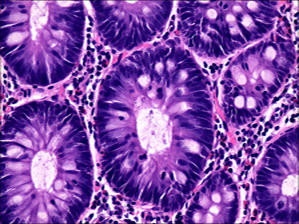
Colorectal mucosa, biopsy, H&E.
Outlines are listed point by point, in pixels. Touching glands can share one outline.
Epithelium:
(0, 0) (0, 54) (22, 82) (46, 85) (64, 78) (74, 68) (82, 43) (81, 1)
(71, 107) (30, 102) (0, 127) (0, 223) (78, 223) (94, 179) (86, 134)
(90, 0) (101, 40) (118, 50) (149, 40) (164, 27) (172, 1)
(160, 46) (123, 58) (102, 80) (95, 117) (110, 185) (127, 202) (169, 211) (183, 205) (212, 156) (212, 119) (188, 51)
(189, 45) (214, 56) (261, 37) (277, 14) (276, 0) (179, 0)
(222, 169) (212, 171) (203, 188) (195, 194) (195, 200) (183, 223) (234, 223) (237, 209) (236, 186)
(276, 32) (271, 34) (268, 42) (251, 46) (237, 56) (223, 76) (225, 113) (238, 125) (253, 120) (259, 114) (260, 106) (266, 105) (268, 99) (287, 82) (288, 68) (294, 59) (294, 45)
(298, 125) (269, 144) (256, 167) (252, 198) (275, 223) (298, 220)
The findings are those of low-grade intraepithelial neoplasia.